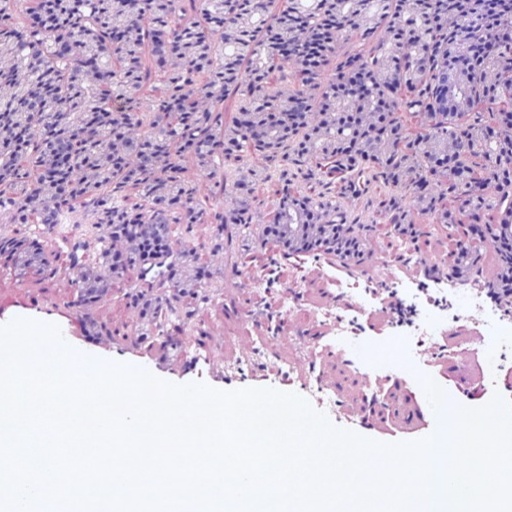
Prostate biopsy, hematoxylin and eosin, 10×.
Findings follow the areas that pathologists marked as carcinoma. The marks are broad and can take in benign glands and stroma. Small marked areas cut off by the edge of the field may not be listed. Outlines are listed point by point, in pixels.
Prostatic adenocarcinoma, Gleason pattern 4 in nearly all of the tissue.
Pattern 4:
(0, 0) (0, 321) (227, 387) (353, 359) (335, 334) (511, 325) (511, 0)